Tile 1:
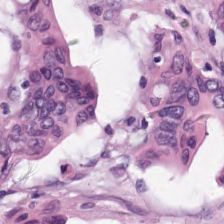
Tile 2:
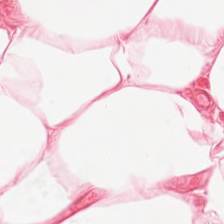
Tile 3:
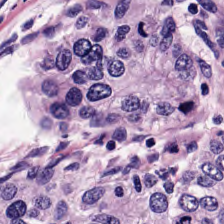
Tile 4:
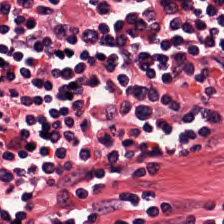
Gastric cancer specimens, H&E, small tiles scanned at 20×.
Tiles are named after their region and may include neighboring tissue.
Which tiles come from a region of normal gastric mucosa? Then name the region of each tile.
None of them.
Tile 1: tumor epithelium.
Tile 2: adipose tissue.
Tile 3: tumor epithelium.
Tile 4: lymphocyte aggregate.